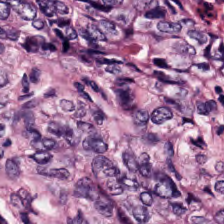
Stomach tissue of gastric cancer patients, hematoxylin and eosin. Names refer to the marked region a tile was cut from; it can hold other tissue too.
Tissue type: tumor epithelium.
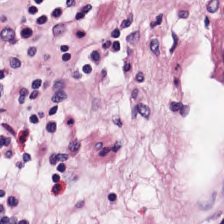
Tissue type: stroma.
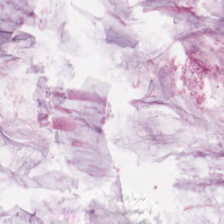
Tissue type: mucus.
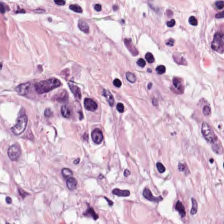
Tissue type: stroma.